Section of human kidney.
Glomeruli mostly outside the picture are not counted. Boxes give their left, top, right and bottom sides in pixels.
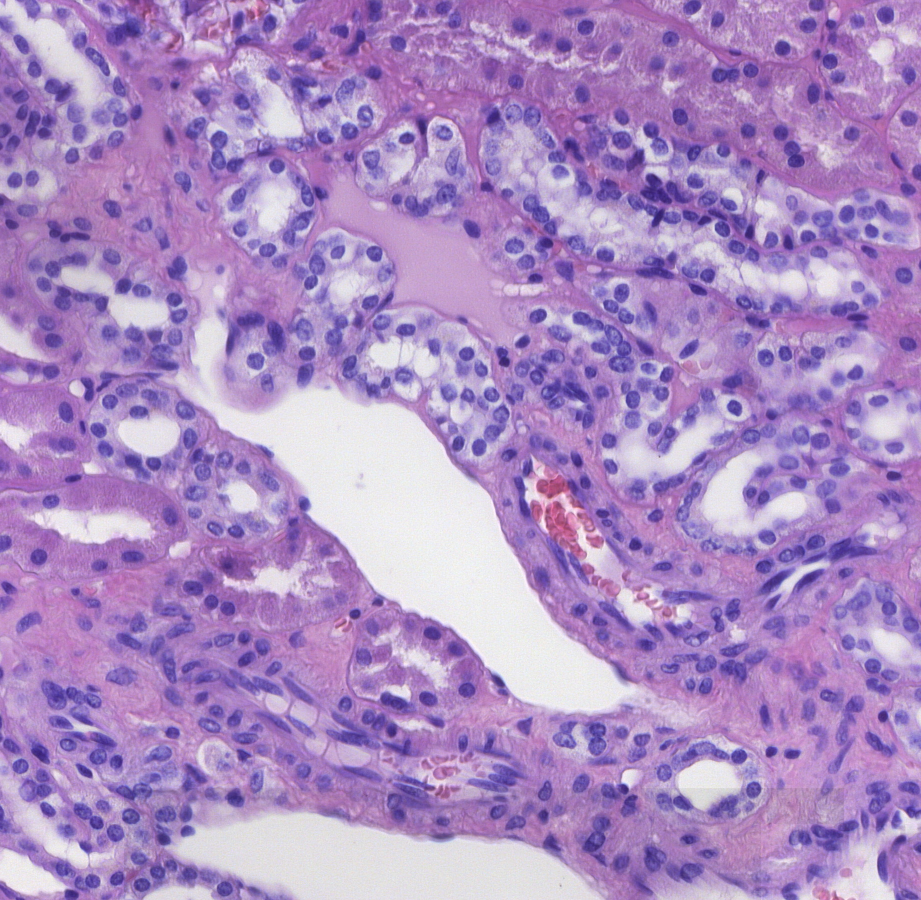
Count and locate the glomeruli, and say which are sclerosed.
No whole glomerulus in this field.